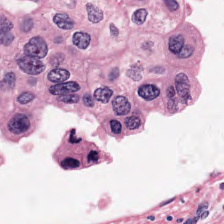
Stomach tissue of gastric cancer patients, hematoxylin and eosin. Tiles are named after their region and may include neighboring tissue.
Tumor epithelium.
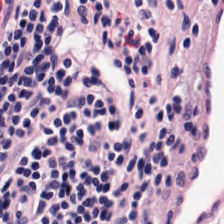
Lymphocyte aggregate.
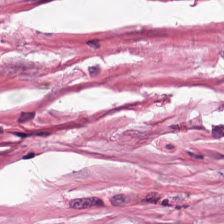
Smooth muscle.
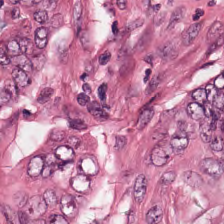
Tumor epithelium.
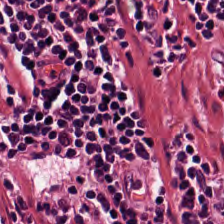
Lymphocyte aggregate.
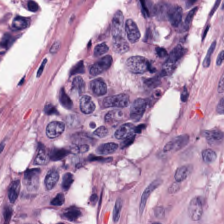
Tumor epithelium.
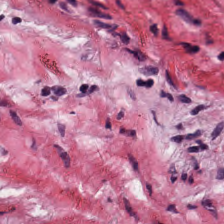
Stroma.
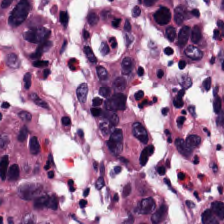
Tumor epithelium.